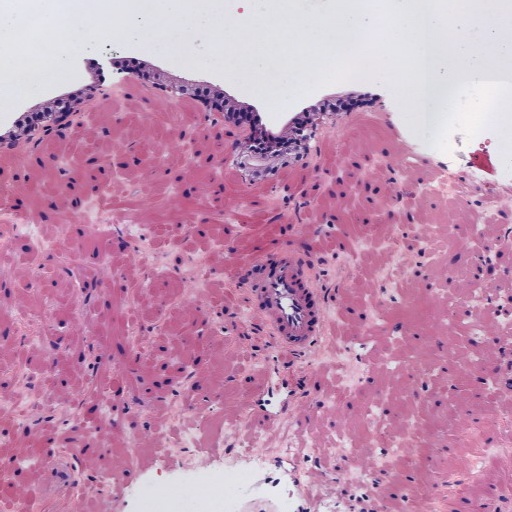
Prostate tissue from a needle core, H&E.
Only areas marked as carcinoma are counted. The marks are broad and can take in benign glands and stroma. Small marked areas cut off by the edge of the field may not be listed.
No carcinoma. Benign prostate.